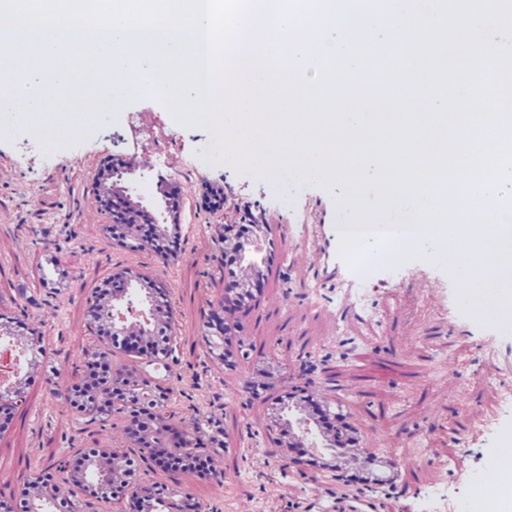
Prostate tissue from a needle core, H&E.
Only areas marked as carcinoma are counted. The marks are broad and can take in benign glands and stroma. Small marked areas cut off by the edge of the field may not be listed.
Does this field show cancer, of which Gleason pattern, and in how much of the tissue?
Yes: prostatic adenocarcinoma, Gleason pattern 4.
Pattern 4 in about 70% of the tissue.
Cribriform pattern: absent.